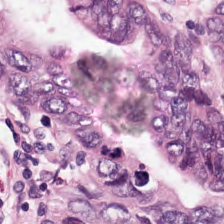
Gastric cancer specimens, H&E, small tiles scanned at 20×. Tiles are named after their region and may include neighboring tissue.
Tumor epithelium.
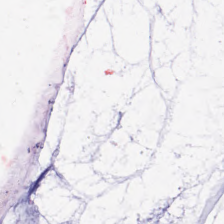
Mucin.